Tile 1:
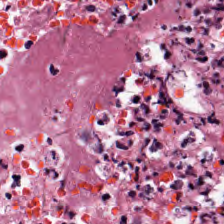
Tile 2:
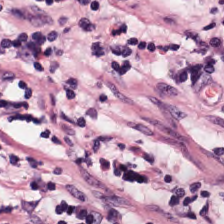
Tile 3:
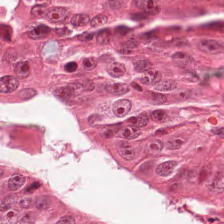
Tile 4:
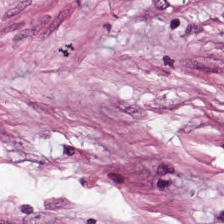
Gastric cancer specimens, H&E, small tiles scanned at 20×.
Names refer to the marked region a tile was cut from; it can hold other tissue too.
Tile 1: debris.
Tile 2: stroma.
Tile 3: tumor epithelium.
Tile 4: stroma.